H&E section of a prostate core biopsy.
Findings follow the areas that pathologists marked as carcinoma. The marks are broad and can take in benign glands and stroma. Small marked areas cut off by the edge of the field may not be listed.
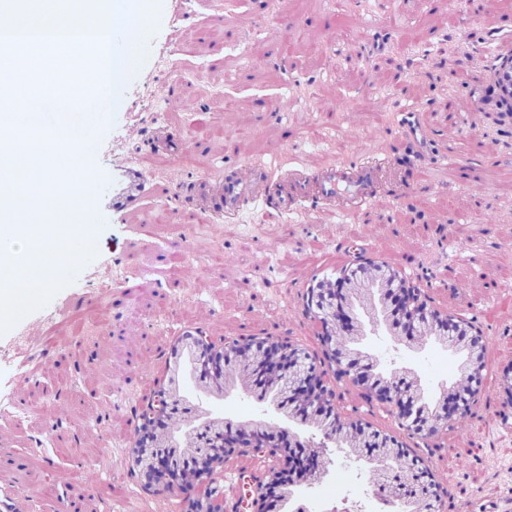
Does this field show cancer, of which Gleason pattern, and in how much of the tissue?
No carcinoma. Benign prostate.